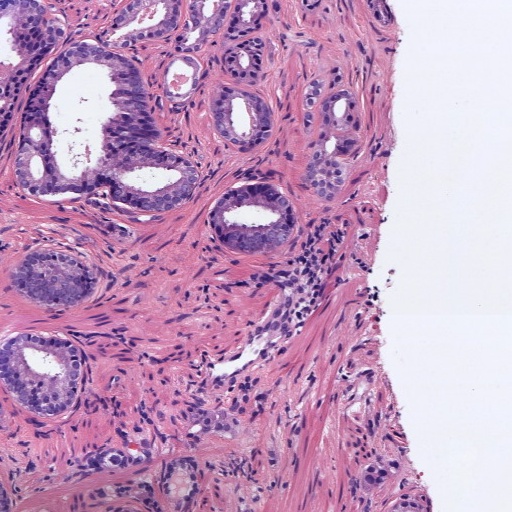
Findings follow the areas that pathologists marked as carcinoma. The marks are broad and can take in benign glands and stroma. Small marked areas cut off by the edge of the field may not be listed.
Prostate tissue from a needle core, H&E.
Prostatic adenocarcinoma, Gleason pattern 3 in about 15% of the tissue.